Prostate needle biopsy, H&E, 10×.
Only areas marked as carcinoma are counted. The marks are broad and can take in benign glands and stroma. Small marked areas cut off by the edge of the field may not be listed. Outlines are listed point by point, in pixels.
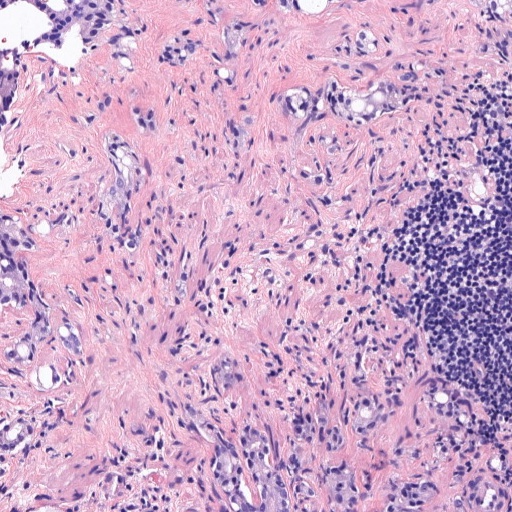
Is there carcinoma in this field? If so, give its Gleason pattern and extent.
Yes: adenocarcinoma, Gleason pattern 4.
Pattern 4 in about 5% of the tissue.
Pattern 4:
(31, 0) (40, 13) (51, 21) (56, 34) (61, 35) (69, 25) (75, 25) (84, 48) (94, 44) (115, 18) (113, 0)
(326, 391) (311, 395) (311, 414) (298, 410) (293, 415) (291, 429) (298, 448) (287, 453) (281, 467) (277, 465) (268, 434) (256, 428) (250, 414) (245, 414) (247, 422) (238, 432) (232, 448) (220, 425) (205, 410) (182, 404) (188, 428) (214, 452) (208, 469) (223, 507) (216, 511) (290, 511) (286, 490) (291, 482) (300, 479) (299, 465) (303, 455) (310, 448) (316, 448) (331, 459) (346, 443) (341, 426) (333, 419)
(224, 350) (213, 359) (209, 377) (215, 390) (222, 398) (238, 401) (243, 405) (244, 410) (249, 410) (248, 395) (242, 379) (241, 364) (233, 352)